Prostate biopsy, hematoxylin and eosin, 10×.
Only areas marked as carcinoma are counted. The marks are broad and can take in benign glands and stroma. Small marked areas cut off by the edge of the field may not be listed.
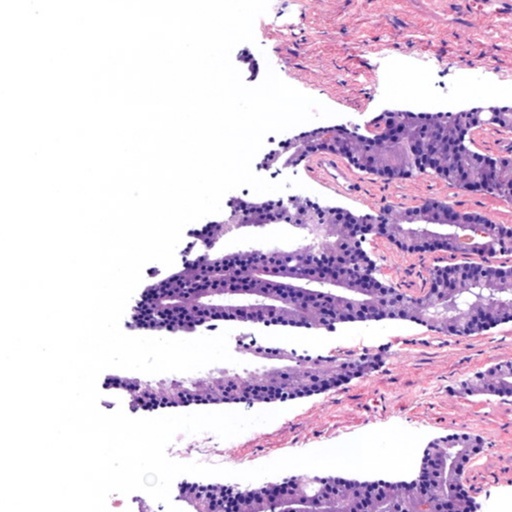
Prostatic adenocarcinoma, Gleason pattern 4 in under 5% of the tissue.